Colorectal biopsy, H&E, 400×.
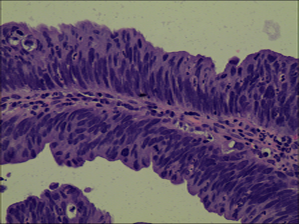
Impression: high-grade intraepithelial neoplasia.